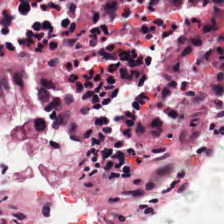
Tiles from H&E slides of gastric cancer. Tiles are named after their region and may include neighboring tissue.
Tissue class: debris.
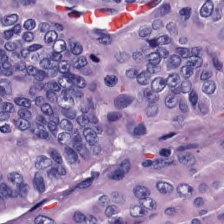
Tissue class: tumor epithelium.
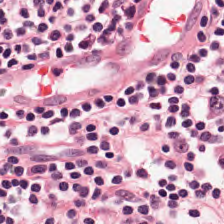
Tissue class: lymphocyte aggregate.
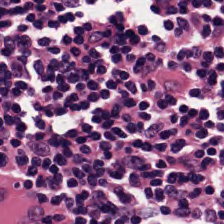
Tissue class: lymphocyte aggregate.